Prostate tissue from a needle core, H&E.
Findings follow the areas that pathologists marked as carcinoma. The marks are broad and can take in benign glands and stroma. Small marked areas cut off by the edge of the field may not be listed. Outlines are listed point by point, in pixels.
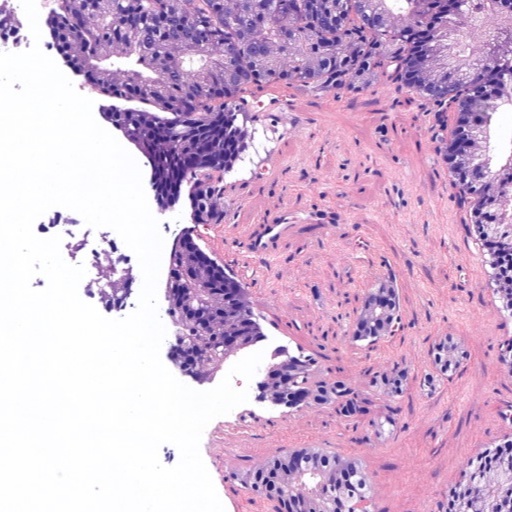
Adenocarcinoma of the prostate, Gleason pattern 4 in about 30% of the tissue.
No cribriform glands.
Pattern 4:
47,18 76,85 173,114 274,85 301,86 310,97 367,94 381,79 376,39 409,42 406,89 420,99 458,100 443,168 460,196 474,202 472,211 492,201 469,234 511,316 511,197 504,194 511,191 511,137 504,158 492,156 493,120 511,108 511,0 402,0 401,7 391,0 60,0 62,9
511,436 491,440 472,451 453,480 442,511 511,511